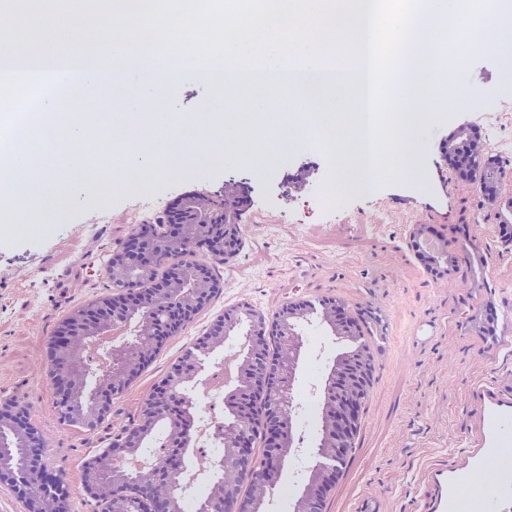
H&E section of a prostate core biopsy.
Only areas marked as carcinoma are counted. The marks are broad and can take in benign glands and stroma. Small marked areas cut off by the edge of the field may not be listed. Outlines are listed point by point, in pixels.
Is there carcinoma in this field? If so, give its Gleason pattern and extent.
Yes: adenocarcinoma, Gleason pattern 3.
Pattern 3 in about 75% of the tissue.
Pattern 3:
(511, 98) (466, 125) (458, 200) (418, 218) (317, 220) (309, 186) (291, 186) (275, 209) (162, 224) (108, 270) (25, 300) (0, 331) (0, 511) (265, 511) (307, 441) (294, 429) (305, 326) (326, 325) (329, 342) (314, 356) (326, 362) (307, 390) (318, 439) (290, 511) (321, 511) (337, 491) (359, 407) (414, 323) (473, 323) (511, 384)